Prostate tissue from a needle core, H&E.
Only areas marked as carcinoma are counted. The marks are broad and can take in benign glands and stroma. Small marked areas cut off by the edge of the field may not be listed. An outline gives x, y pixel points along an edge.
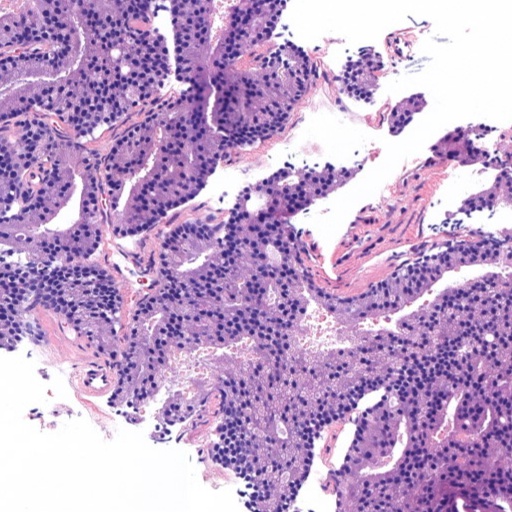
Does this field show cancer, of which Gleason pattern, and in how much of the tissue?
Yes: adenocarcinoma, Gleason pattern 4.
Pattern 4 in about 70% of the tissue.
Cribriform pattern: absent.
Pattern 4:
0,0 5,344 60,308 87,344 122,352 130,401 222,396 215,455 252,486 252,511 291,507 318,437 376,388 385,402 342,474 370,482 411,457 434,364 511,319 511,233 450,236 339,285 287,235 327,200 317,170 269,170 231,205 182,216 306,92 311,54 273,41 279,0